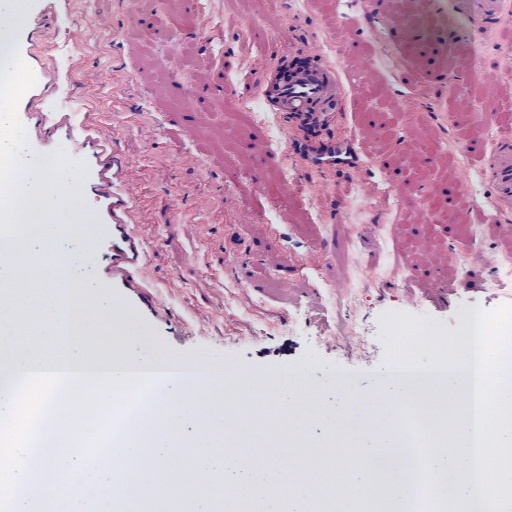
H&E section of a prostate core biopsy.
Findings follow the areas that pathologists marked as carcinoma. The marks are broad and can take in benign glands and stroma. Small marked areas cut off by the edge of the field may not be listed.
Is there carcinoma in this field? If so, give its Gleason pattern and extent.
Benign prostatic tissue; no carcinoma.